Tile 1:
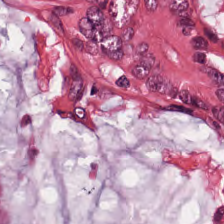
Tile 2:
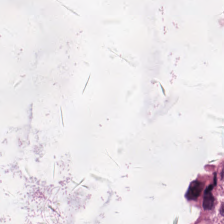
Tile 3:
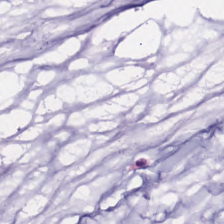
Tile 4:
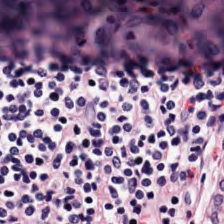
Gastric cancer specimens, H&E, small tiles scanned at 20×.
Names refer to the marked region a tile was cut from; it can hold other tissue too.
Tile 1: mucin.
Tile 2: mucin.
Tile 3: mucin.
Tile 4: lymphocyte aggregate.